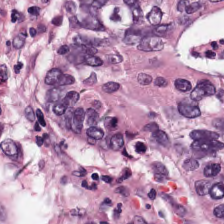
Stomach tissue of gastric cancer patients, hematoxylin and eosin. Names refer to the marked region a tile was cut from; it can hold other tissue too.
Tissue class: tumor epithelium.
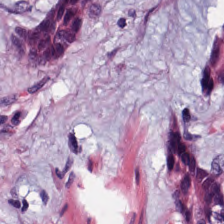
Tissue class: mucin.
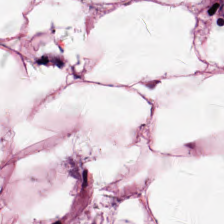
Tissue class: adipose tissue.
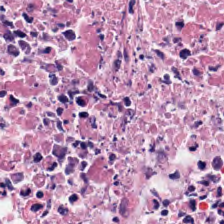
Tissue class: debris.